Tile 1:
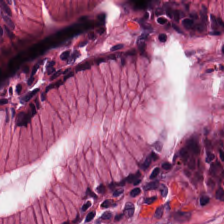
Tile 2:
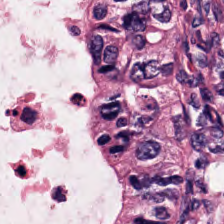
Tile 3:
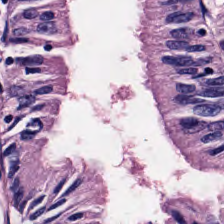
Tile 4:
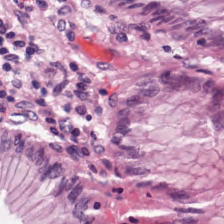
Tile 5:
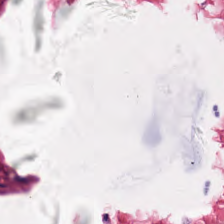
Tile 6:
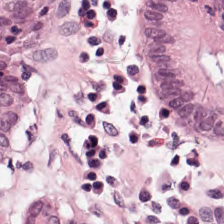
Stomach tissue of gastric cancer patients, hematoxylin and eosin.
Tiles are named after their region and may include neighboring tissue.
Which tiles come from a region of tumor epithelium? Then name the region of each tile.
Tiles 2 and 3.
Tile 1: normal mucosa.
Tile 2: tumor epithelium.
Tile 3: tumor epithelium.
Tile 4: normal mucosa.
Tile 5: mucus.
Tile 6: normal mucosa.